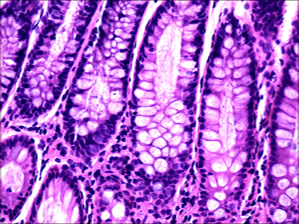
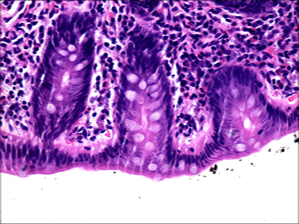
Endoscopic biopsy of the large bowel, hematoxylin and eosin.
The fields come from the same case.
Findings: benign colorectal glands without dysplasia.